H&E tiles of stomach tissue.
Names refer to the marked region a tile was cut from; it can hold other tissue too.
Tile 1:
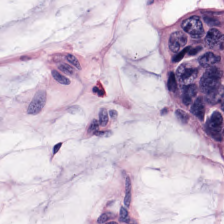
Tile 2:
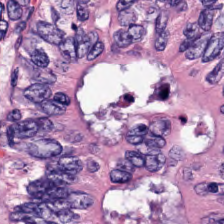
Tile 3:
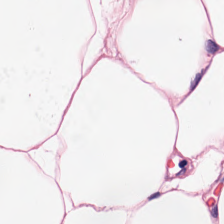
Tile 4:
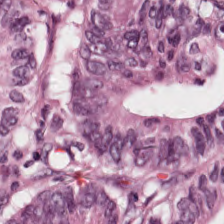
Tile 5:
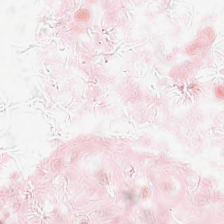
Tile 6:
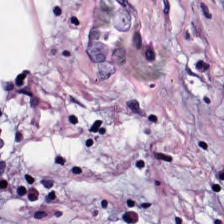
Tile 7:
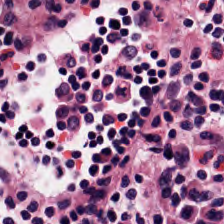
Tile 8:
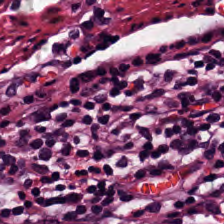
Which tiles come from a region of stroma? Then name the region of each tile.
Tile 6.
Tile 1: mucus.
Tile 2: tumor epithelium.
Tile 3: adipose tissue.
Tile 4: tumor epithelium.
Tile 5: mucus.
Tile 6: stroma.
Tile 7: lymphocyte aggregate.
Tile 8: lymphocyte aggregate.